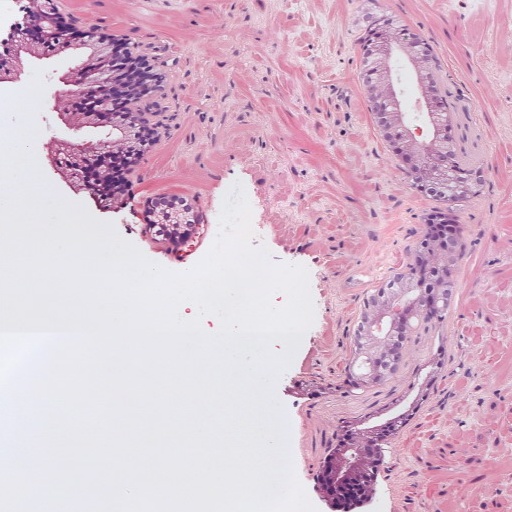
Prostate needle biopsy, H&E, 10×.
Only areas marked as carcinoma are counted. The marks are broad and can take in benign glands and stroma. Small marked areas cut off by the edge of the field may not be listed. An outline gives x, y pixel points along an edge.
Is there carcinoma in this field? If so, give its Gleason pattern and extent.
Yes: prostatic adenocarcinoma, Gleason patterns 3 and 4.
Pattern 3 in about 15% and pattern 4 in about 5% of the tissue.
Pattern 3:
445,328 440,330 439,348 419,367 403,394 385,407 346,424 319,467 317,493 335,510 351,511 373,496 383,460 378,443 407,425 439,380 447,359
346,0 353,51 386,151 412,177 413,186 430,198 455,202 479,195 488,175 479,166 455,162 451,120 433,76 429,46 384,1
Pattern 4:
451,207 428,207 422,220 429,232 410,264 366,294 353,333 352,351 339,373 325,378 298,378 291,385 292,393 312,398 364,396 397,373 407,335 419,329 424,311 432,314 435,324 445,320 454,289 450,269 462,259 465,249 462,223